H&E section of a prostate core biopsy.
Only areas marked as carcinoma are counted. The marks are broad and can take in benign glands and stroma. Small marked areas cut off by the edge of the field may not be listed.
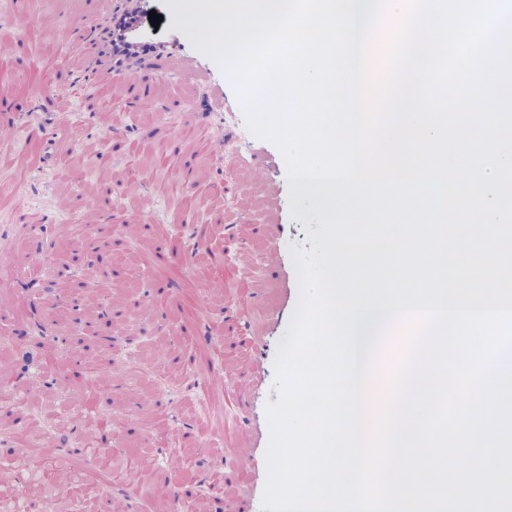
Benign prostatic tissue; no carcinoma.